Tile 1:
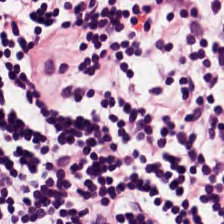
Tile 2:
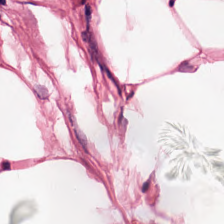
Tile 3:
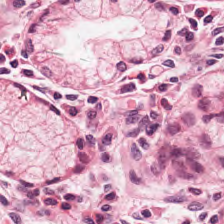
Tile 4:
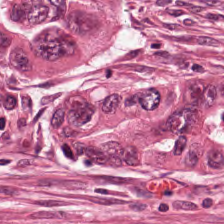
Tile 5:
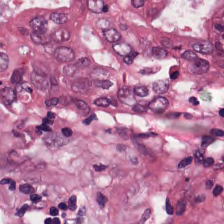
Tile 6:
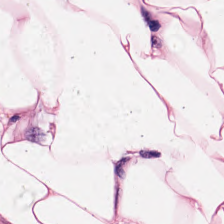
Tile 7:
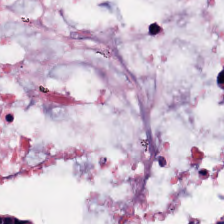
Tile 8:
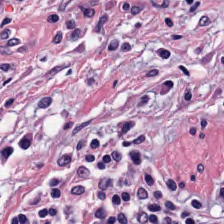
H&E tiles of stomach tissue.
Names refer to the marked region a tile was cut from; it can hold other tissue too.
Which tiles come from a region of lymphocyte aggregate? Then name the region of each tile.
Tile 1.
Tile 1: lymphocyte aggregate.
Tile 2: adipose tissue.
Tile 3: normal gastric mucosa.
Tile 4: tumor epithelium.
Tile 5: tumor epithelium.
Tile 6: adipose tissue.
Tile 7: mucin.
Tile 8: stroma.